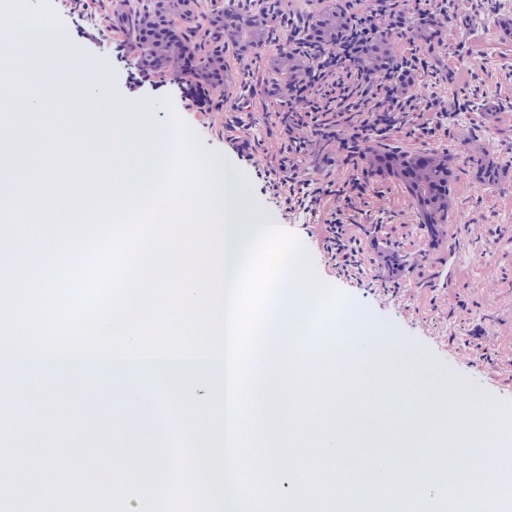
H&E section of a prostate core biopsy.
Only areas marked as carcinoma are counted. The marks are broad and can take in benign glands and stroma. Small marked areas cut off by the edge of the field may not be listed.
Diagnosis: adenocarcinoma
Gleason pattern 4: about 85% of the tissue